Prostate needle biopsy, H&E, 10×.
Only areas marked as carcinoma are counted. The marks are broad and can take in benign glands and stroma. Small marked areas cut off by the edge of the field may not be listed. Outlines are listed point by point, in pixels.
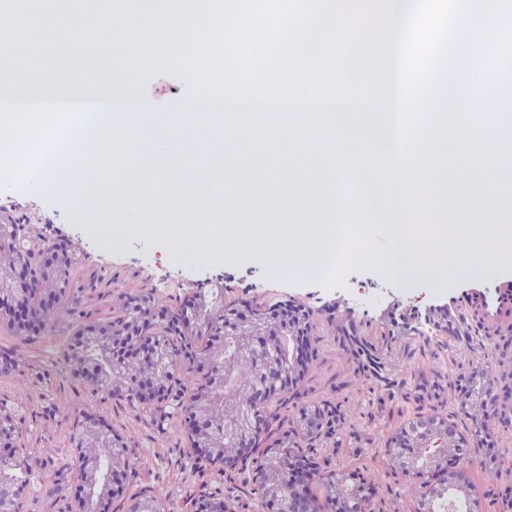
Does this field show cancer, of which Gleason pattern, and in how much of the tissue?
Yes: adenocarcinoma of the prostate, Gleason pattern 4.
Pattern 4 in nearly all of the tissue.
Pattern 4:
0,214 0,511 511,511 511,307 110,286